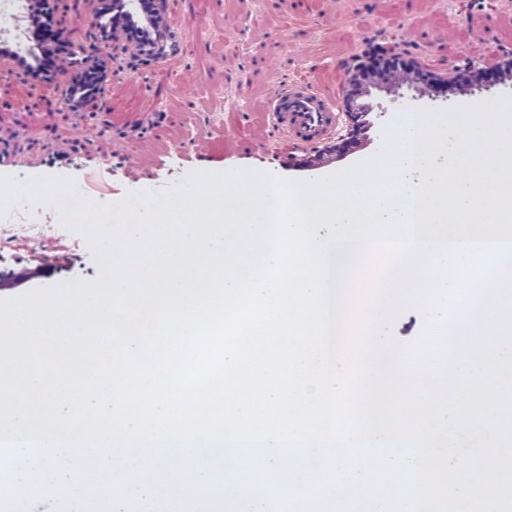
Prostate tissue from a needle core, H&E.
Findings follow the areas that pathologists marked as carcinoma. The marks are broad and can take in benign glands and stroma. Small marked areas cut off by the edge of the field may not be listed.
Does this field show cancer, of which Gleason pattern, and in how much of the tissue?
Benign prostatic tissue; no carcinoma.